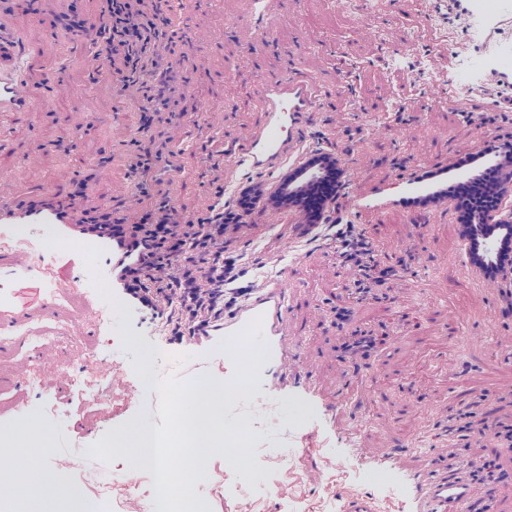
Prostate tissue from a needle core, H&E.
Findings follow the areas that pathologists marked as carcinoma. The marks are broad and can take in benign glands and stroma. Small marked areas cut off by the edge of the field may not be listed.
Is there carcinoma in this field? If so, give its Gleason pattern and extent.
No carcinoma. Benign prostate.